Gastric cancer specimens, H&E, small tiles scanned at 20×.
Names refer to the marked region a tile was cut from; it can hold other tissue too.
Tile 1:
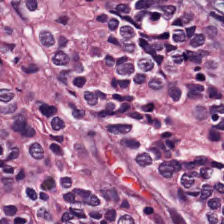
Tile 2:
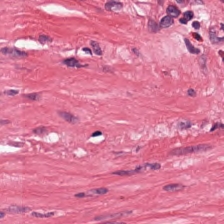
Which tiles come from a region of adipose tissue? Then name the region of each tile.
None of them.
Tile 1: tumor epithelium.
Tile 2: smooth muscle.